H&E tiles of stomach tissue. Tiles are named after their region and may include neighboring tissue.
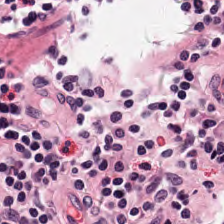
Tissue class: lymphocyte aggregate.
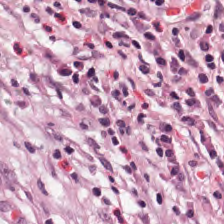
Tissue class: stroma.
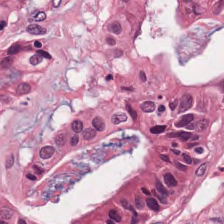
Tissue class: tumor epithelium.
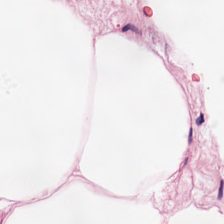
Tissue class: adipose tissue.
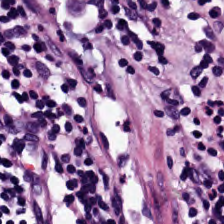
Tissue class: lymphocyte aggregate.
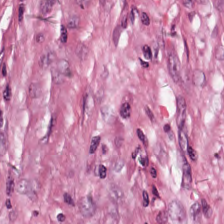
Tissue class: stroma.